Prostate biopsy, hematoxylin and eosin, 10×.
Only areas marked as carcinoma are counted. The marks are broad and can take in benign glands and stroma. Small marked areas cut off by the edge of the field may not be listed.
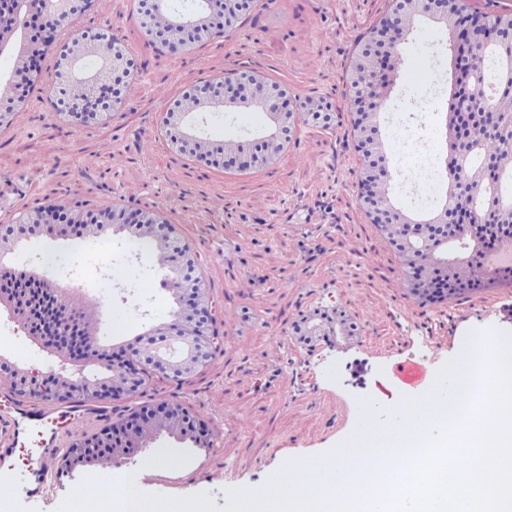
Diagnosis: prostatic adenocarcinoma
Gleason pattern 4: about 70% of the tissue
Cribriform glands are present.